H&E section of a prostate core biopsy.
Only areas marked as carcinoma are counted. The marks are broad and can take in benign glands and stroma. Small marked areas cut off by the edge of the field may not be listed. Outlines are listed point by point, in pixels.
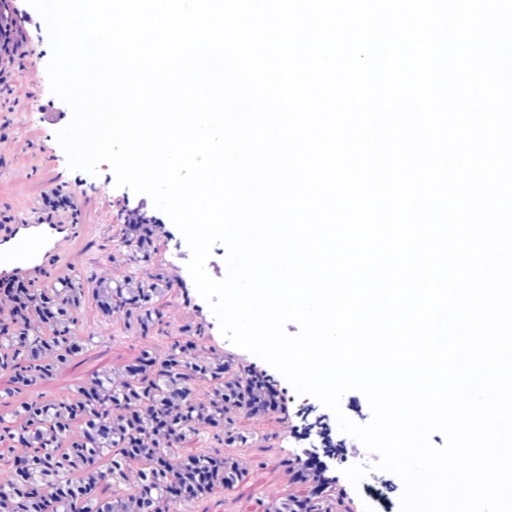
Prostatic adenocarcinoma, Gleason pattern 5 in under 5% of the tissue.
Pattern 5:
142,483 130,460 118,452 91,469 85,476 56,484 46,494 31,502 23,502 14,508 10,505 5,493 0,491 0,511 94,511 99,504 96,495 91,496 81,506 78,503 87,494 92,493 102,481 125,492 140,488